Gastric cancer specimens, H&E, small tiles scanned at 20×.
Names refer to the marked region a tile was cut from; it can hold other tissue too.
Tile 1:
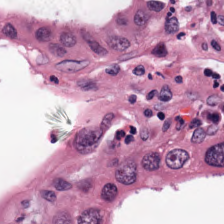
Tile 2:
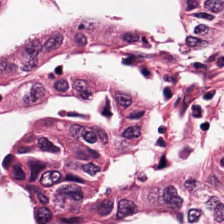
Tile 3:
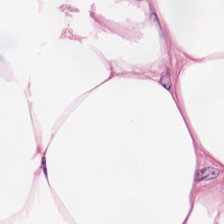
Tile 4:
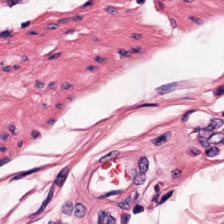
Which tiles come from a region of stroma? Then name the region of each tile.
None of them.
Tile 1: tumor epithelium.
Tile 2: tumor epithelium.
Tile 3: adipose tissue.
Tile 4: muscle.